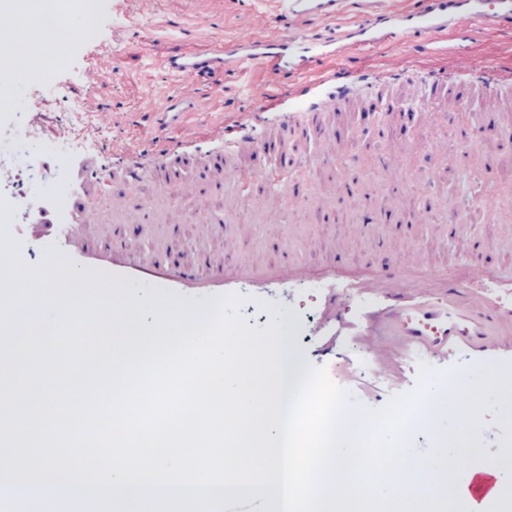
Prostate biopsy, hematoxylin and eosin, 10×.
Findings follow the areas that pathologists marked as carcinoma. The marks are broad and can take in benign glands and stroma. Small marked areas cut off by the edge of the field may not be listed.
Benign prostatic tissue; no carcinoma.